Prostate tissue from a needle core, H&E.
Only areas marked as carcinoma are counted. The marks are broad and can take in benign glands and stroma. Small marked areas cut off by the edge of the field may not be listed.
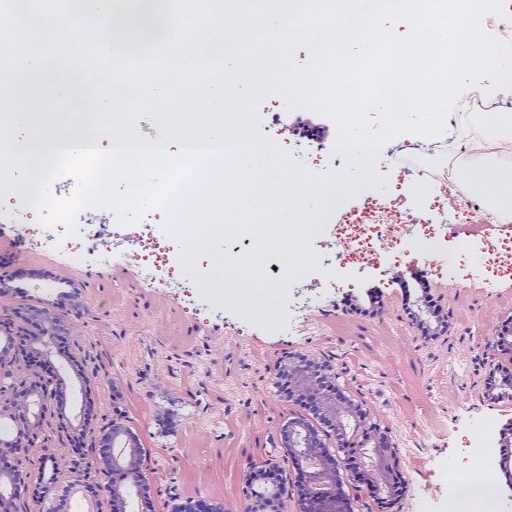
Diagnosis: prostatic adenocarcinoma
Gleason pattern 3: about 75% of the tissue